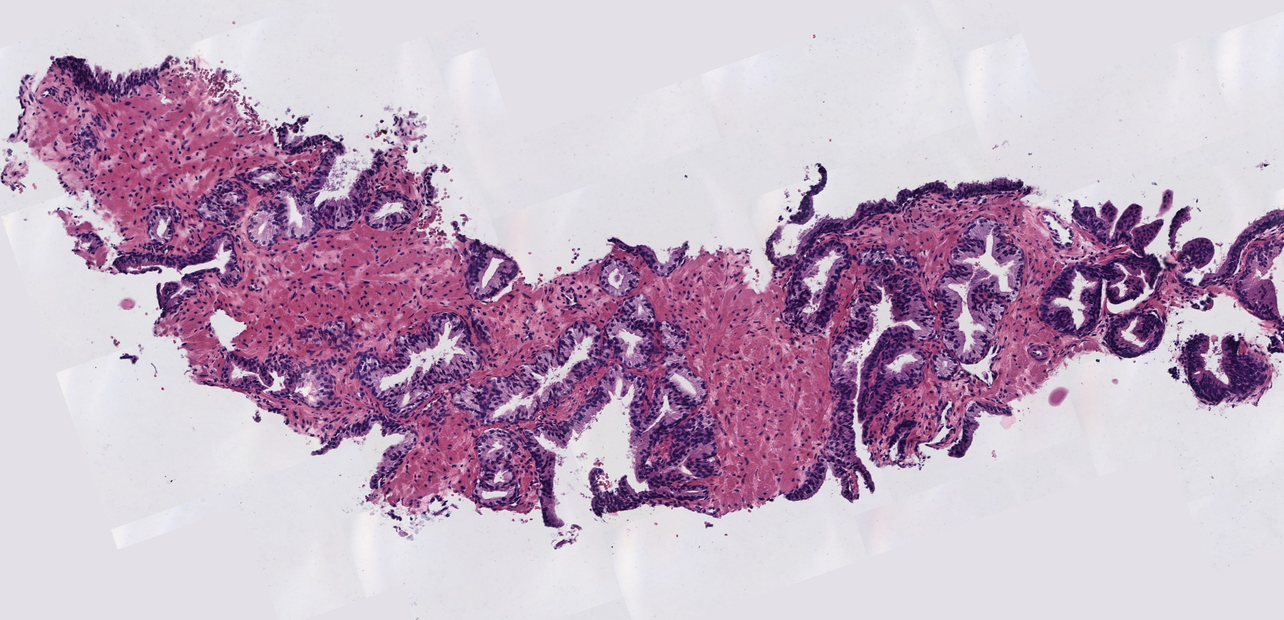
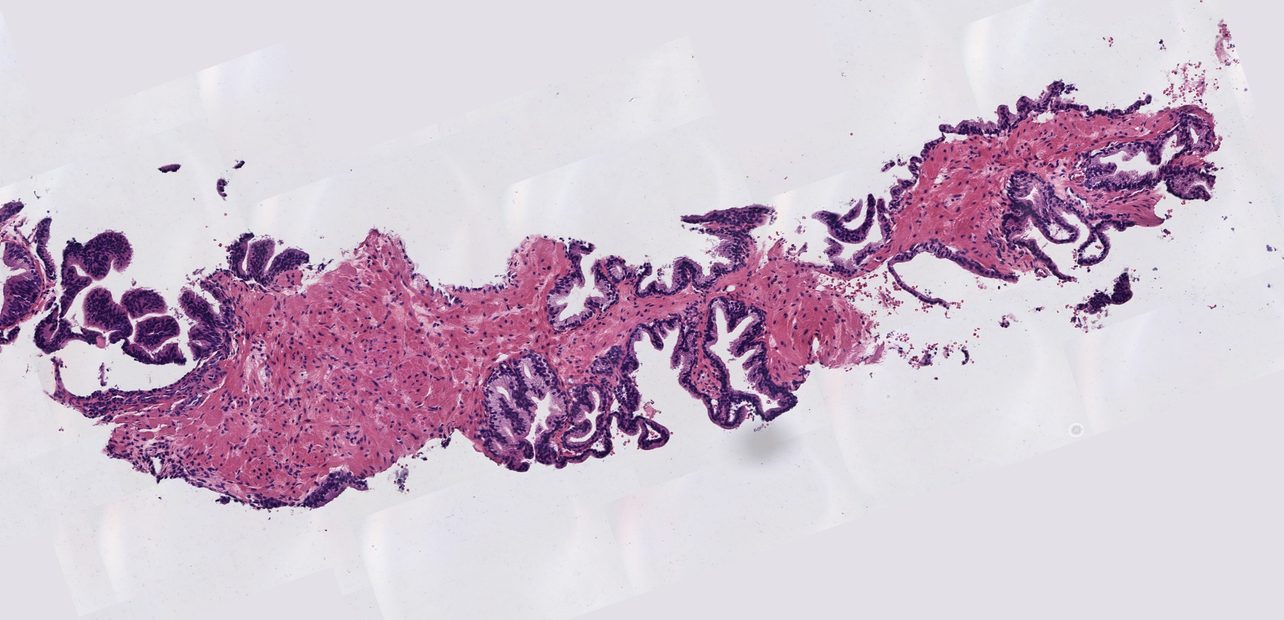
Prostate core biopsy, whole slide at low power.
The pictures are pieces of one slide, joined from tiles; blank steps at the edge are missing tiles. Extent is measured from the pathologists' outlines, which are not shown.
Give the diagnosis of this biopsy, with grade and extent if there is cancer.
Diagnosis: benign prostatic tissue, negative for malignancy.